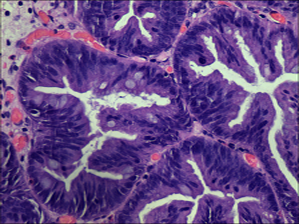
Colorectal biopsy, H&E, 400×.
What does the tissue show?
Serrated adenoma.